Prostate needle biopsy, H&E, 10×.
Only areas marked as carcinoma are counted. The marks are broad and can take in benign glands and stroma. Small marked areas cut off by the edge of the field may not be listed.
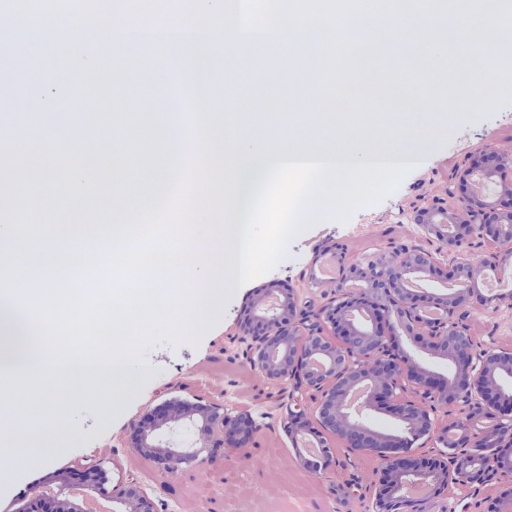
Adenocarcinoma of the prostate, Gleason pattern 3 in nearly all of the tissue.